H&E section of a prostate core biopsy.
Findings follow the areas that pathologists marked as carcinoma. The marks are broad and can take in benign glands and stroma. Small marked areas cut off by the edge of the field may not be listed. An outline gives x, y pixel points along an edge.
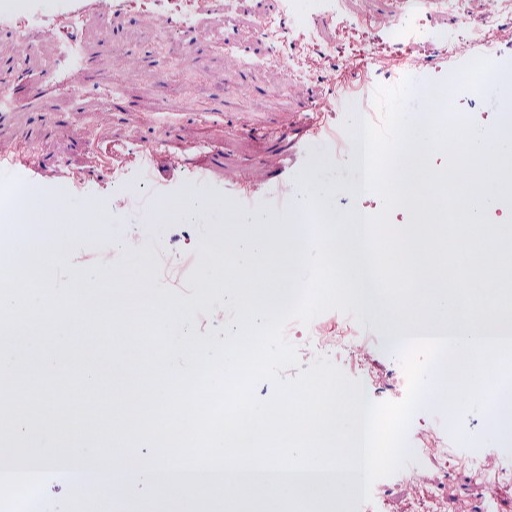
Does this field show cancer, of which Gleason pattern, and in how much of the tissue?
Benign prostatic tissue; no carcinoma.